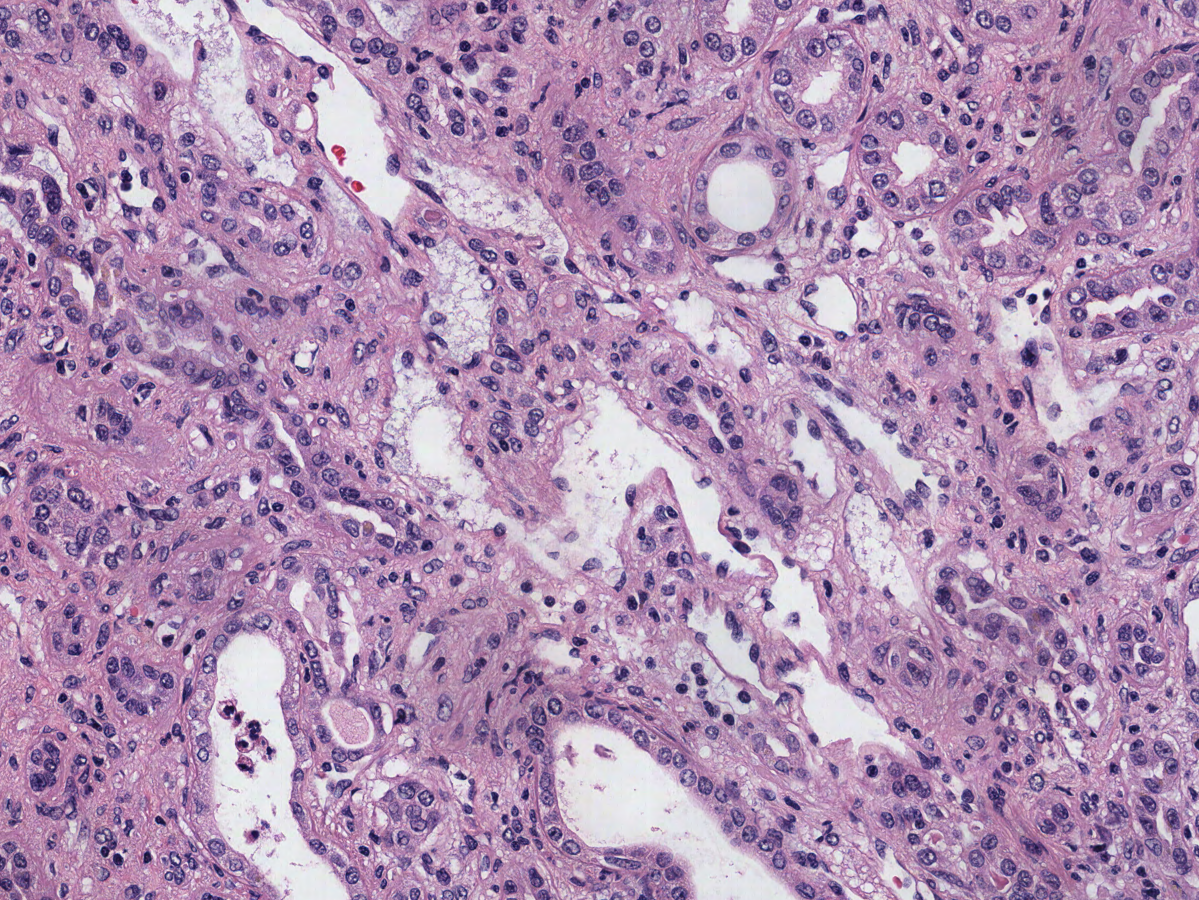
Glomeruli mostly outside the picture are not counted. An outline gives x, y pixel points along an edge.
Kidney tissue, H&E stain.
No glomeruli in this field.